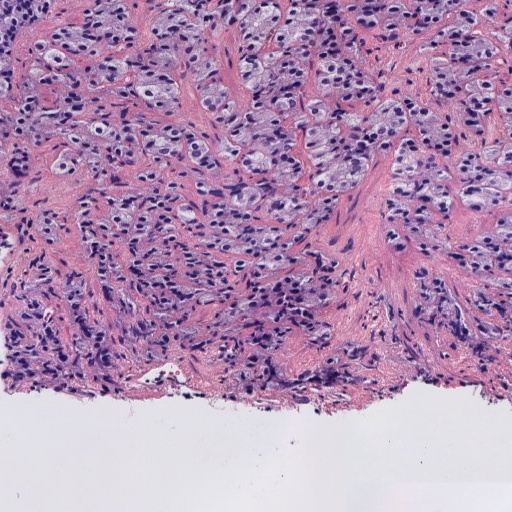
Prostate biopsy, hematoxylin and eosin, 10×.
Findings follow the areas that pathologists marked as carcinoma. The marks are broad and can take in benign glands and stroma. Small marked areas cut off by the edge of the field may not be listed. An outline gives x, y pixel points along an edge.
Prostatic adenocarcinoma, Gleason pattern 5 in nearly all of the tissue.
Pattern 5:
(0, 0) (12, 383) (334, 404) (432, 352) (511, 374) (511, 0)